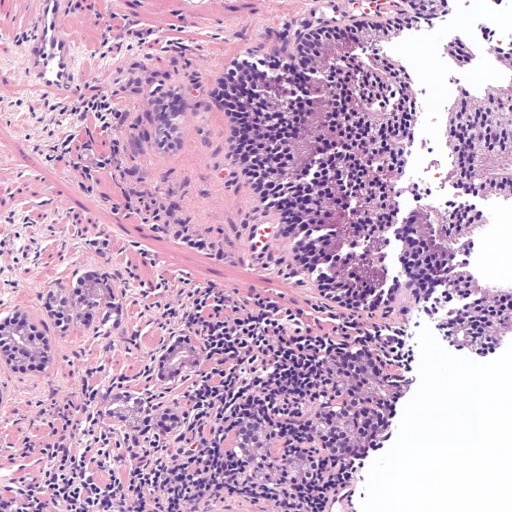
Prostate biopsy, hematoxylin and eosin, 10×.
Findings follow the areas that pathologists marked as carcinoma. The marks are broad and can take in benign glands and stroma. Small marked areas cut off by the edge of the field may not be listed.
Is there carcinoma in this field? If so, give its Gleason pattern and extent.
Yes: adenocarcinoma of the prostate, Gleason pattern 3.
Pattern 3 in under 5% of the tissue.